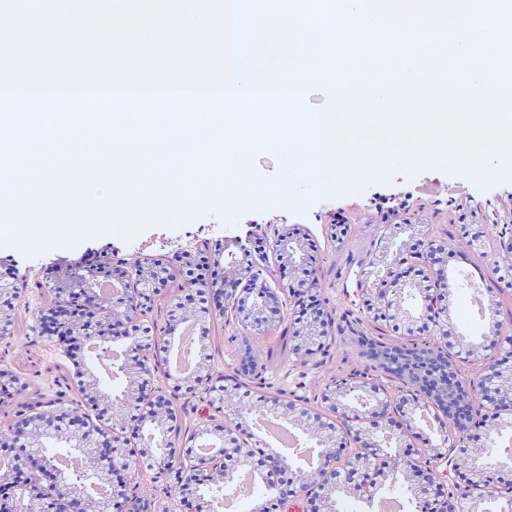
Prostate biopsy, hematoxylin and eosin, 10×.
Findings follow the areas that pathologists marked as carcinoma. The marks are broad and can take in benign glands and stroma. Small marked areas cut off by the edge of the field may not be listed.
Adenocarcinoma of the prostate, Gleason pattern 3 in nearly all of the tissue.